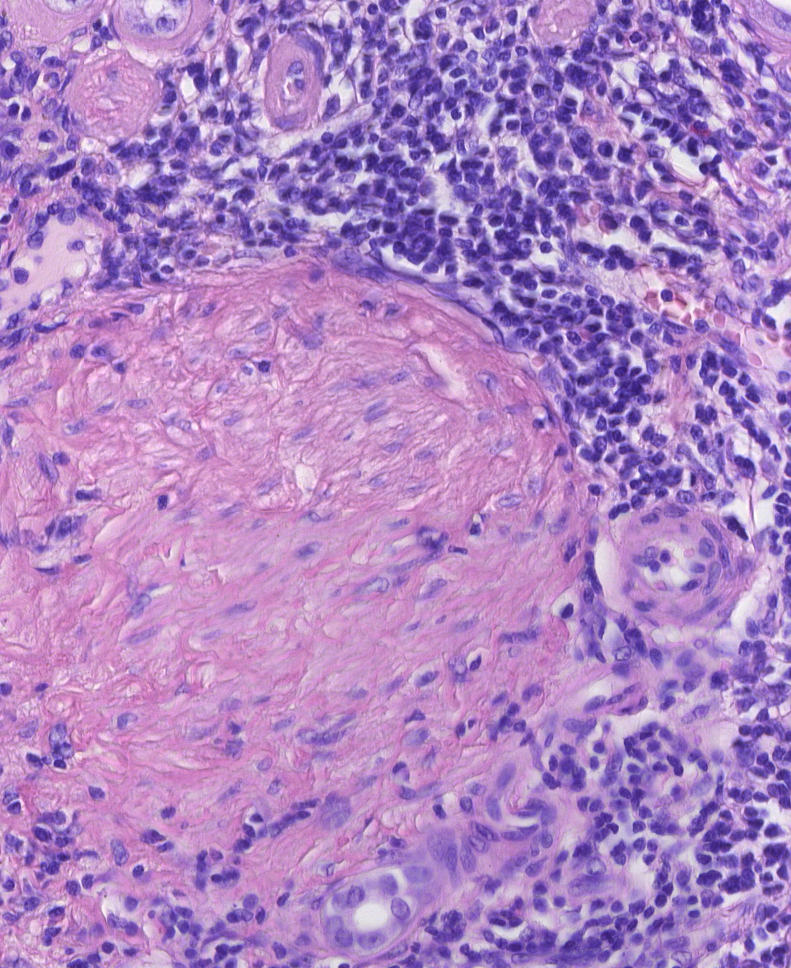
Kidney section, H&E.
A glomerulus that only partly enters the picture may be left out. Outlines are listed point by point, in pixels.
One sclerosed glomerulus.
Sclerosed:
- 363,268 126,288 23,345 0,391 0,697 166,812 285,824 383,779 568,617 593,503 556,395 472,314 (cut by the edge)